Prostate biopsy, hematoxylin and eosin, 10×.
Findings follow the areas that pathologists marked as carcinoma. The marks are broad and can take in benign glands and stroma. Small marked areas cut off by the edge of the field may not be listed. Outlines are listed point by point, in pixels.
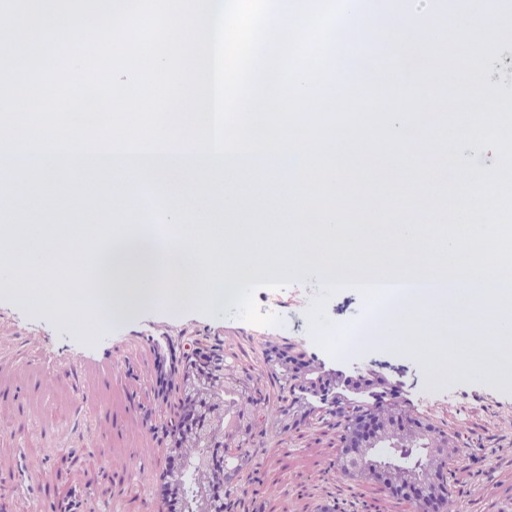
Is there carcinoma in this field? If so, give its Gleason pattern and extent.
Yes: adenocarcinoma, Gleason pattern 3.
Pattern 3 in about 50% of the tissue.
Pattern 3:
(137, 327) (150, 356) (149, 381) (169, 459) (159, 481) (163, 511) (253, 511) (248, 473) (270, 450) (331, 447) (331, 478) (395, 511) (456, 511) (463, 501) (463, 473) (446, 427) (426, 421) (395, 383) (344, 379) (312, 354) (282, 344) (243, 349) (232, 333)